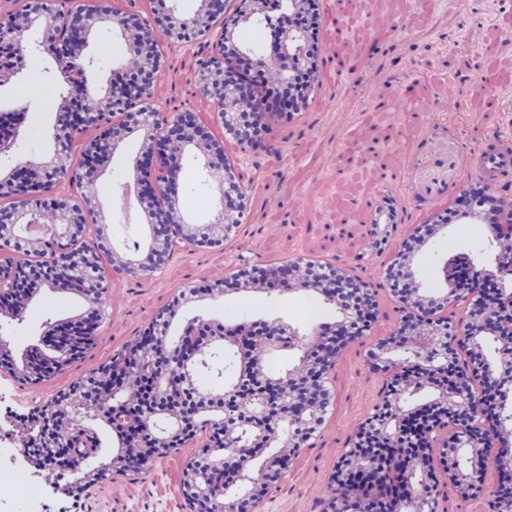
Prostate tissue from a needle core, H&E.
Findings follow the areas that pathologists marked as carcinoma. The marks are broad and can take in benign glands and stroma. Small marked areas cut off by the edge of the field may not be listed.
Prostatic adenocarcinoma, Gleason pattern 4 in about 40% and pattern 3 in about 25% of the tissue.
There is a cribriform component.